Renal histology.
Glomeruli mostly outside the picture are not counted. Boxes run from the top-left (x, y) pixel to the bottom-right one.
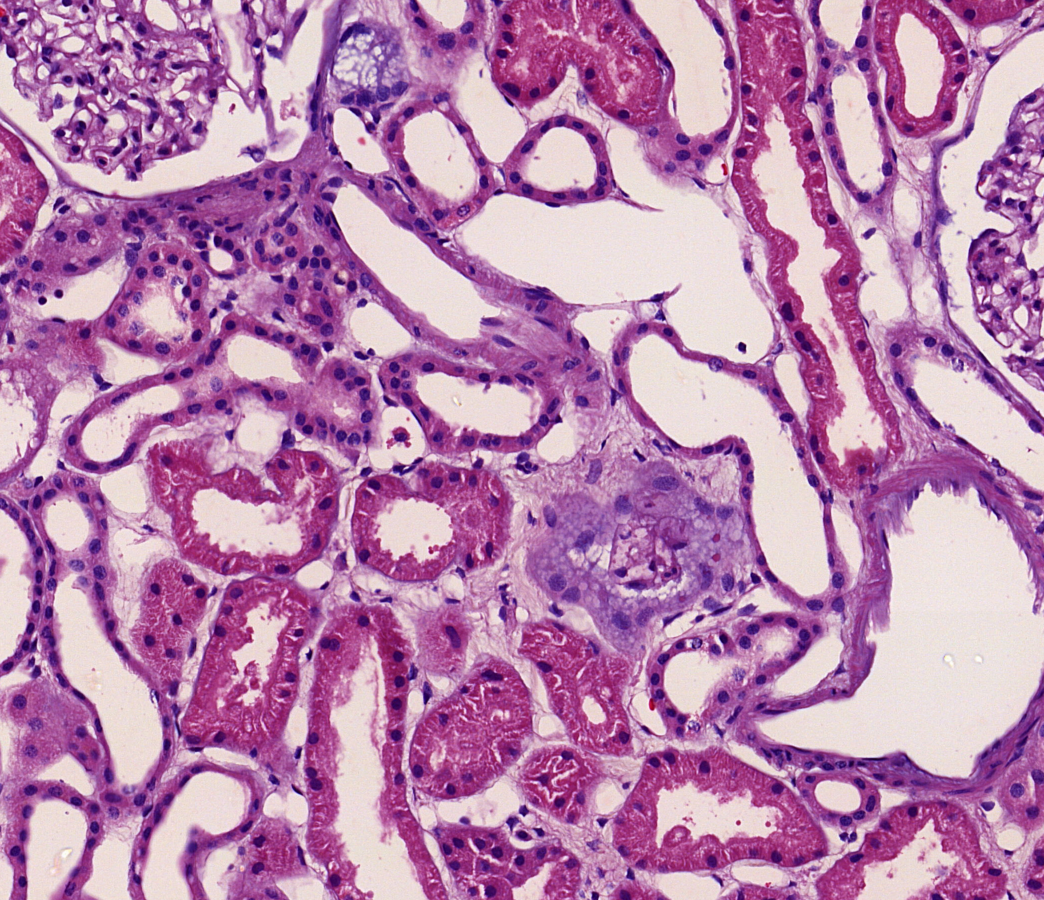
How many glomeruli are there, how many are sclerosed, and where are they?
2 glomeruli, none sclerosed.
Normal:
- (0, 0) to (349, 209) (cut by the edge)
- (915, 1) to (1043, 465) (cut by the edge)